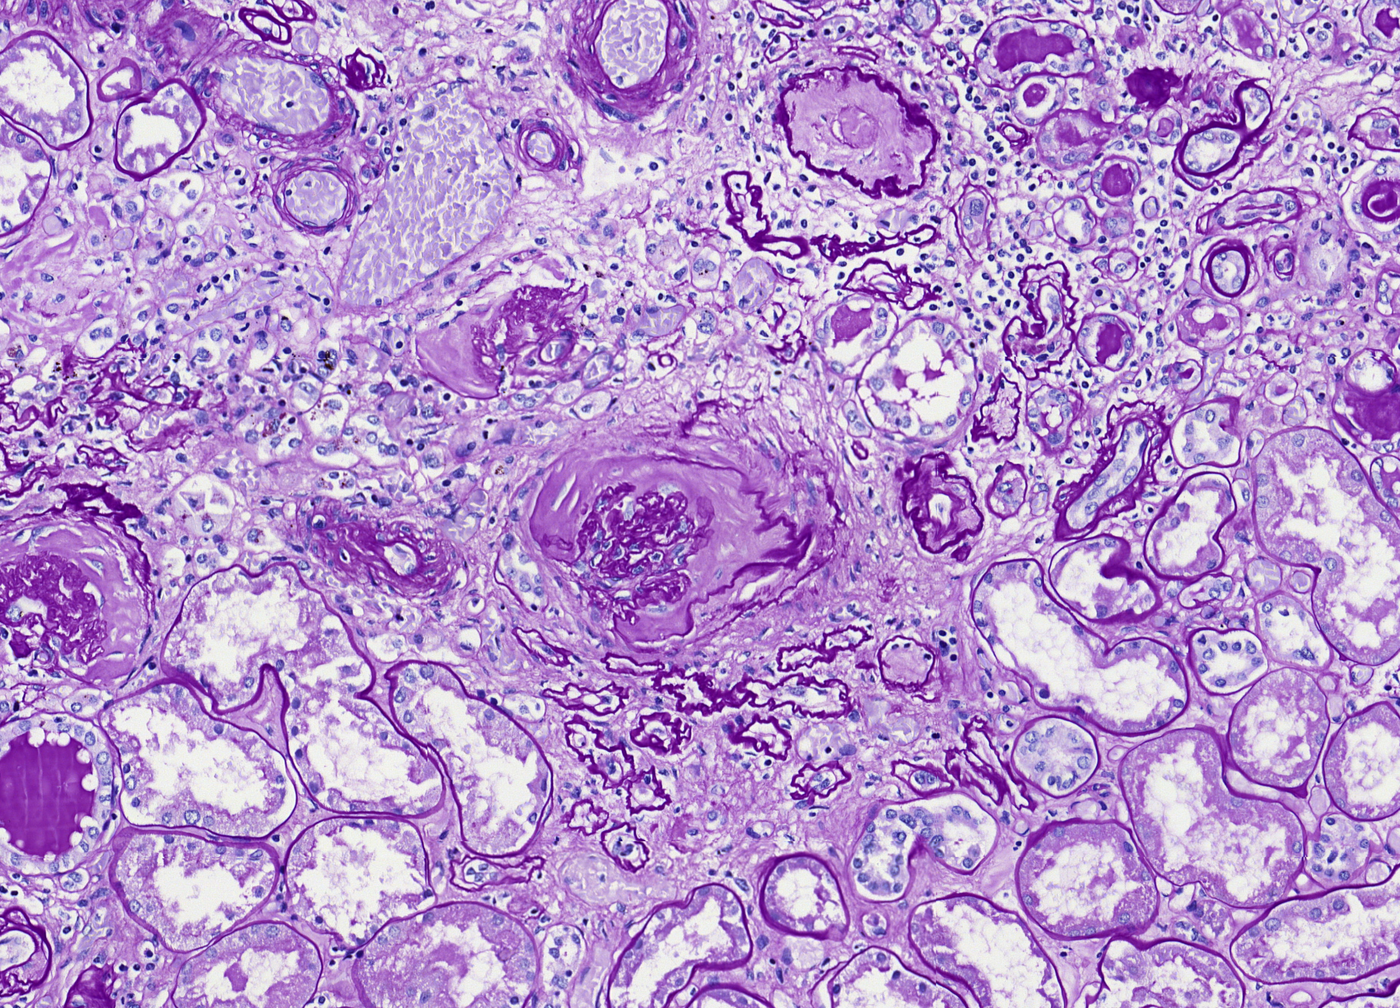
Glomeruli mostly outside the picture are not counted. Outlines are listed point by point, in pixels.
Section of human kidney stained with PAS.
Sclerotic glomerulus: 0,518 0,624 52,669 90,686 131,675 158,596 148,552 119,521 82,501 (cut by the edge)
Sclerotic glomerulus: 570,439 536,469 525,514 585,613 621,646 667,649 781,576 826,496 798,460 710,432 650,423
2 glomeruli, all sclerotic.